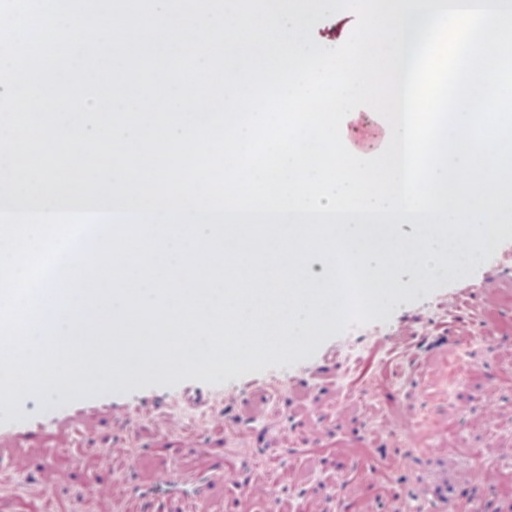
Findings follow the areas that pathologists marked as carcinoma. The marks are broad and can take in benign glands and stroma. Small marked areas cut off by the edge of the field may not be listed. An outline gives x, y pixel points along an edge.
Prostate tissue from a needle core, H&E.
No carcinoma. Benign prostate.